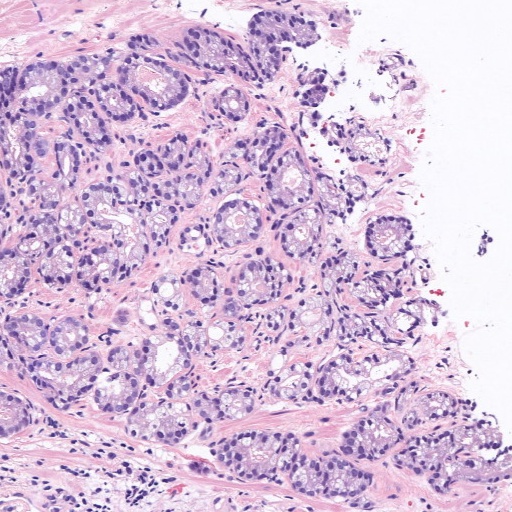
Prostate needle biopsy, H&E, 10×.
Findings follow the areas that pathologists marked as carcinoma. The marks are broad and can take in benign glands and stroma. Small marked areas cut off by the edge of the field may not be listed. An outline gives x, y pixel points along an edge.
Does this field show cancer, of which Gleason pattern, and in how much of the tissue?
Yes: adenocarcinoma of the prostate, Gleason pattern 3.
Pattern 3 in about 90% of the tissue.
Pattern 3:
(0, 58) (0, 442) (116, 436) (286, 504) (511, 488) (411, 218) (397, 57) (361, 52) (387, 125) (327, 111) (348, 69) (299, 59) (345, 47) (358, 8) (213, 0) (232, 29) (175, 0)